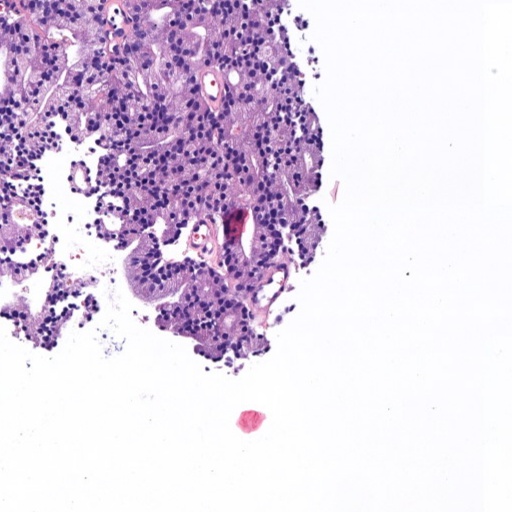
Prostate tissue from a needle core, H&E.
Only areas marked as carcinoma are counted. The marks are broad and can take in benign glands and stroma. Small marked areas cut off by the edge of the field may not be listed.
Diagnosis: prostatic adenocarcinoma
Gleason pattern 4: about 60% of the tissue
There is a cribriform component.